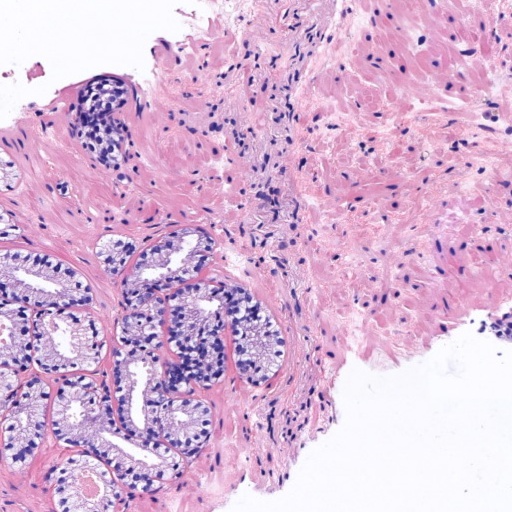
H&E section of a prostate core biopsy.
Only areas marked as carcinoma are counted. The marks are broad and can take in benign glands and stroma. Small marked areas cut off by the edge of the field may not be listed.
Diagnosis: adenocarcinoma
Gleason pattern 3: about 40% of the tissue